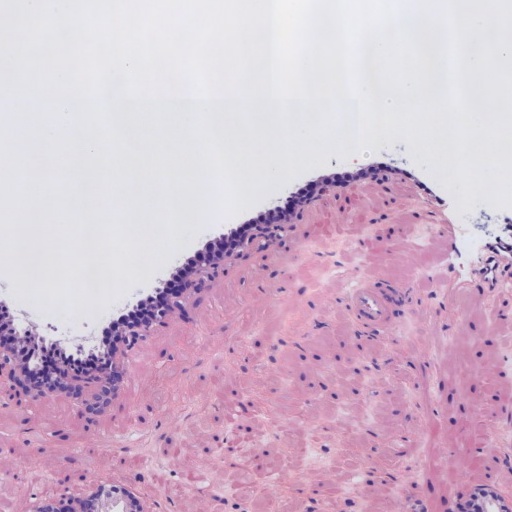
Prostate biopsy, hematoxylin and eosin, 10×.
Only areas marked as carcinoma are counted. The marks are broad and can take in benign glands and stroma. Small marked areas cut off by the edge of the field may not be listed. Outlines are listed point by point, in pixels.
Benign prostatic tissue; no carcinoma.